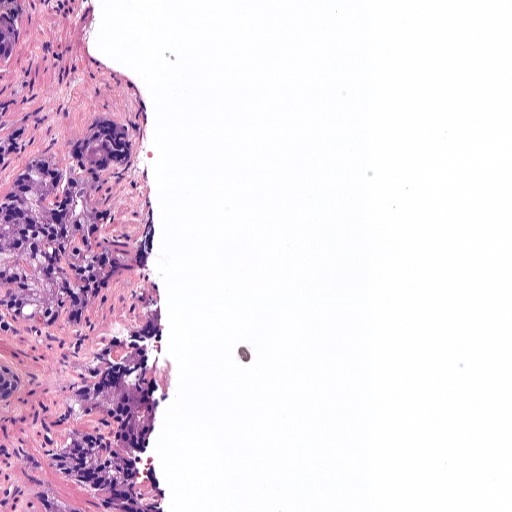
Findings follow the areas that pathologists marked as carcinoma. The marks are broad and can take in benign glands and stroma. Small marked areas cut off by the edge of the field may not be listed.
H&E section of a prostate core biopsy.
Prostatic adenocarcinoma, Gleason pattern 4 in nearly all of the tissue.
Cribriform pattern: absent.